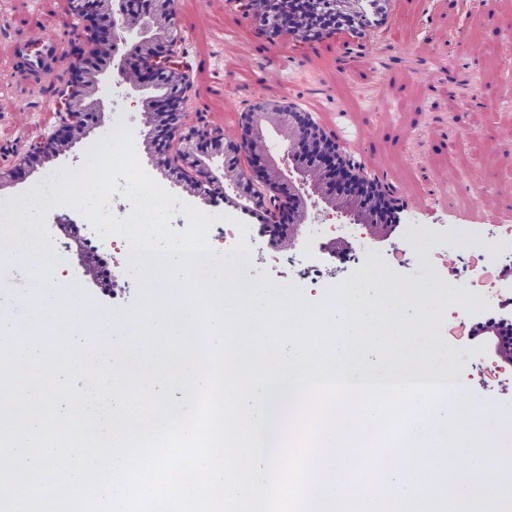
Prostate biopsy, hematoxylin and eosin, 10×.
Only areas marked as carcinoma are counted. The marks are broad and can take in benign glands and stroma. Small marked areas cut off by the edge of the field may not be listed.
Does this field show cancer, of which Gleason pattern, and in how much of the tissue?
Benign prostatic tissue; no carcinoma.